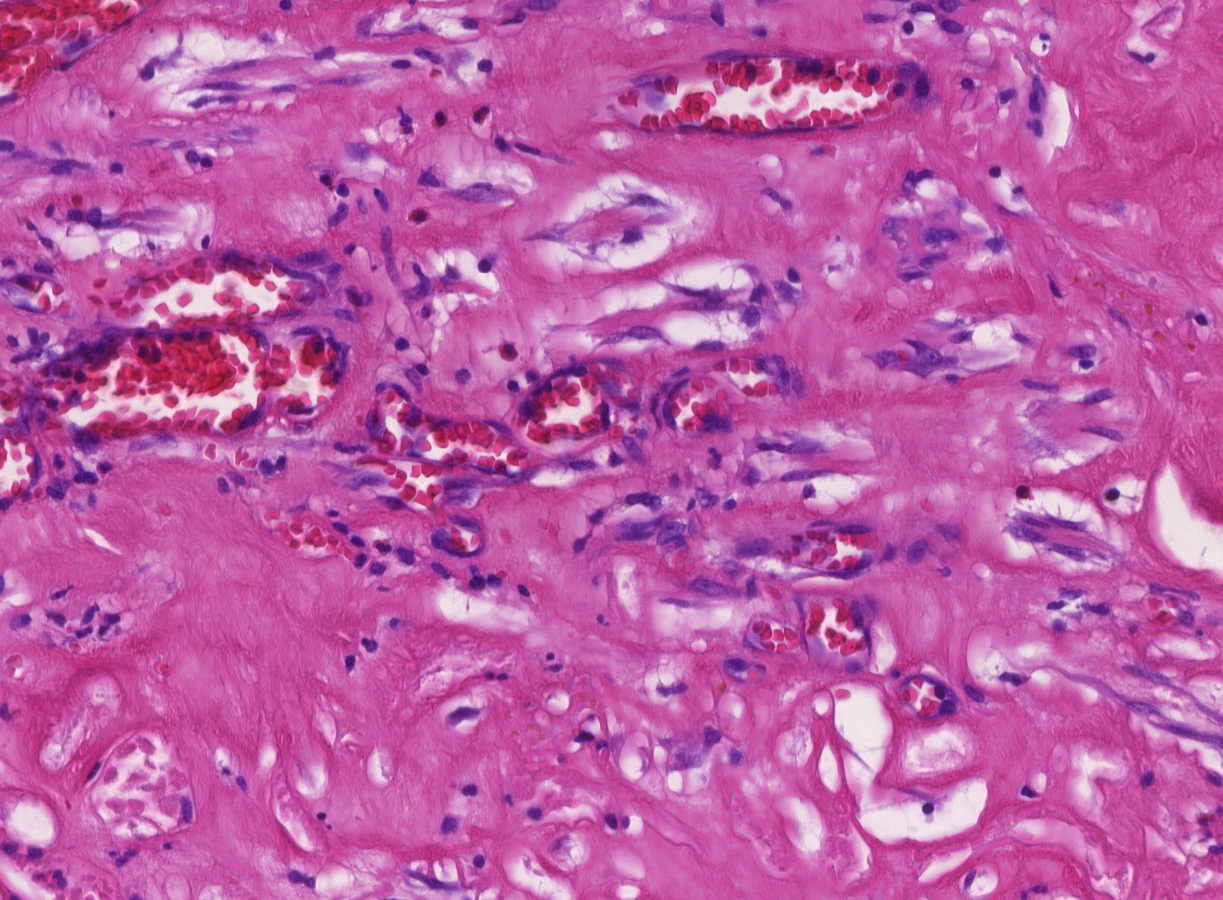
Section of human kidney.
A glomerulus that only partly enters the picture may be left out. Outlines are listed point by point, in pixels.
This field holds no glomerulus.